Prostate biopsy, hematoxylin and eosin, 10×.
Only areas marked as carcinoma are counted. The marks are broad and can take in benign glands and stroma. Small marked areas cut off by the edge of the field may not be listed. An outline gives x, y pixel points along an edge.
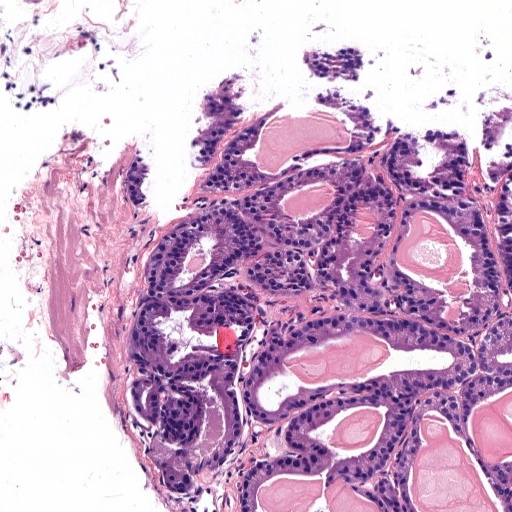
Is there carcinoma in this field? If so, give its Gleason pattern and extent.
Yes: adenocarcinoma, Gleason pattern 4.
Pattern 4 in about 25% of the tissue.
No cribriform glands.
Pattern 4:
(511, 314) (482, 332) (478, 368) (473, 348) (402, 320) (269, 325) (242, 408) (263, 427) (298, 414) (281, 434) (292, 451) (243, 472) (242, 511) (511, 511)